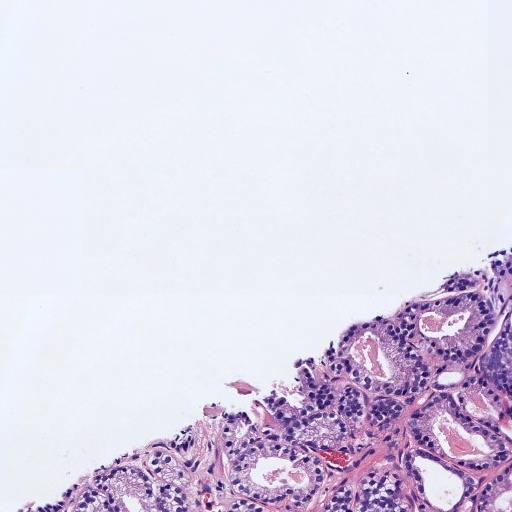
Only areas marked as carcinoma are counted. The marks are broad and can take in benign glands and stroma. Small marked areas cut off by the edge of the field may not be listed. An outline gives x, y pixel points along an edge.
Prostate needle biopsy, H&E, 10×.
Adenocarcinoma, Gleason pattern 3 in nearly all of the tissue.
Pattern 3:
(511, 244) (14, 511) (511, 511)